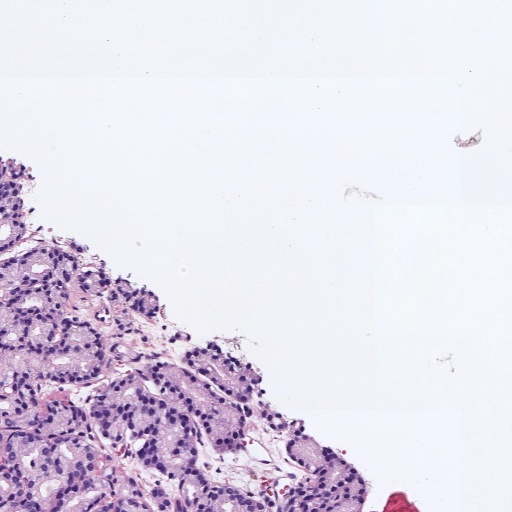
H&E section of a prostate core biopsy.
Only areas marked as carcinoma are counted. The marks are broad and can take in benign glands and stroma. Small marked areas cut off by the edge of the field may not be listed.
Diagnosis: adenocarcinoma of the prostate
Gleason pattern 4: nearly all of the tissue
Cribriform pattern: absent.